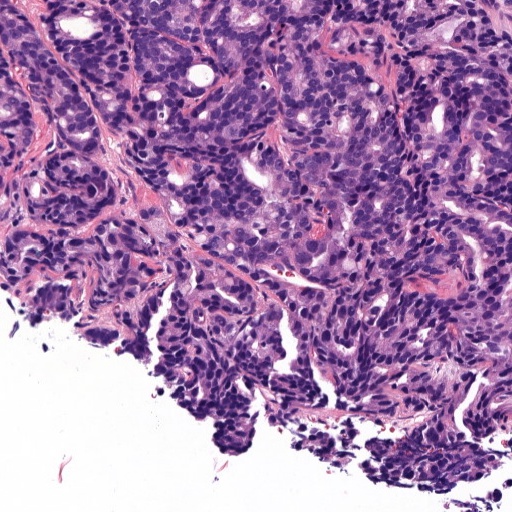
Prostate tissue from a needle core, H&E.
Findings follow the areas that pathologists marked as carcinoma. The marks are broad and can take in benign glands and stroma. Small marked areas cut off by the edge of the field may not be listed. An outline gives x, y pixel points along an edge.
Prostatic adenocarcinoma, Gleason pattern 4 in about 40% of the tissue.
No cribriform glands.
Pattern 4:
(0, 0) (0, 215) (10, 182) (37, 138) (39, 112) (63, 148) (34, 170) (26, 188) (30, 214) (41, 224) (64, 223) (83, 234) (120, 200) (120, 190) (95, 157) (102, 145) (98, 112) (33, 16) (16, 0)
(99, 0) (125, 22) (145, 126) (117, 159) (191, 216) (191, 250) (333, 288) (457, 263) (389, 94) (355, 64) (313, 60) (336, 0)